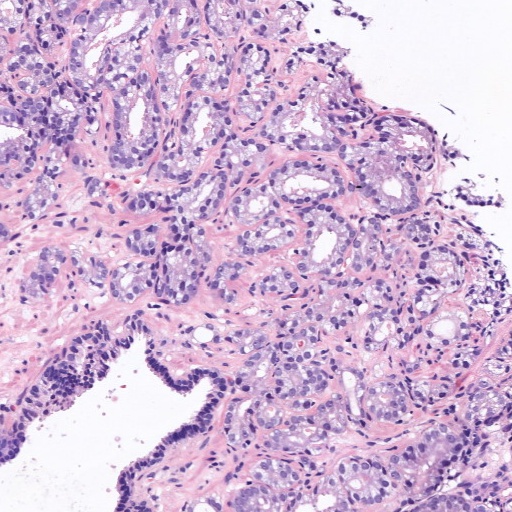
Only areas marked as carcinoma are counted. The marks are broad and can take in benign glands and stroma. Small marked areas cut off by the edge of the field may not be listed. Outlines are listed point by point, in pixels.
Prostate needle biopsy, H&E, 10×.
Prostatic adenocarcinoma, Gleason pattern 3 in about 75% of the tissue.
Pattern 3:
0,0 0,334 202,317 226,245 251,270 217,432 277,456 423,422 511,344 485,208 440,186 428,119 379,113 317,0